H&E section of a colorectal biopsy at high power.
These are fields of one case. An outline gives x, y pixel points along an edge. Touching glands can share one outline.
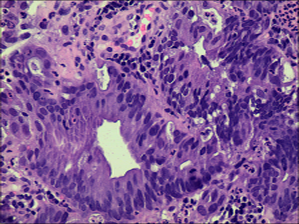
Tumor in the picture above:
(25, 0) (0, 0) (0, 26) (4, 28) (3, 36) (0, 38) (0, 50) (16, 41) (17, 21) (26, 15)
(0, 57) (0, 123) (81, 209) (115, 221) (182, 197) (204, 215) (242, 188) (298, 223) (298, 29) (274, 0) (160, 0) (141, 43) (107, 58) (104, 90) (66, 87) (36, 45)
(67, 212) (48, 191) (31, 195) (10, 193) (0, 201) (0, 223) (65, 223)
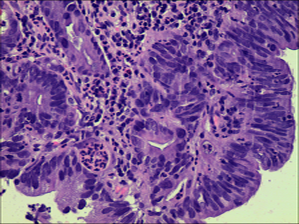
Tumor in the picture above:
(2, 0) (0, 0) (0, 59) (5, 58) (21, 39) (18, 22)
(0, 71) (0, 176) (12, 178) (27, 195) (53, 190) (63, 212) (90, 206) (86, 223) (133, 223) (136, 212) (128, 203) (112, 200) (94, 174) (76, 161) (76, 112) (66, 103) (61, 75) (50, 69) (48, 59) (38, 57) (14, 71)
(40, 0) (42, 14) (56, 34) (53, 51) (66, 56) (71, 68) (80, 74) (107, 76) (103, 53) (92, 39) (89, 22) (76, 0)
(298, 0) (238, 0) (245, 19) (212, 51) (178, 35) (152, 45) (126, 88) (123, 132) (135, 200) (155, 223) (204, 223) (255, 192) (260, 166) (289, 157) (292, 76) (278, 51) (298, 48)
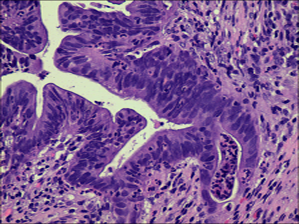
Tumor in the picture above:
(0, 0) (0, 38) (17, 50) (0, 44) (0, 75) (20, 69) (44, 77) (46, 71) (35, 55) (46, 42) (39, 0)
(162, 0) (133, 0) (126, 6) (127, 16) (62, 3) (61, 29) (75, 34) (56, 49) (55, 65) (116, 95) (142, 100) (159, 117) (190, 125) (155, 132) (119, 168) (100, 176) (145, 119) (122, 109) (113, 121) (105, 108) (51, 83) (43, 88) (38, 117) (35, 87) (16, 81) (0, 97) (0, 151) (6, 155) (0, 165) (22, 165) (51, 140) (84, 134) (90, 141) (75, 153) (64, 178) (102, 195) (114, 209) (115, 223) (135, 223) (154, 186) (187, 156) (204, 163) (201, 191) (207, 204) (231, 195) (245, 169) (257, 166) (259, 138) (248, 113) (206, 77) (195, 52) (176, 55) (158, 43) (166, 10)
Diagnosis: adenocarcinoma.